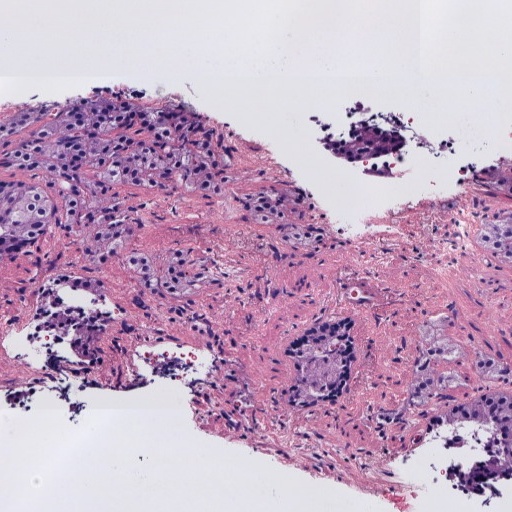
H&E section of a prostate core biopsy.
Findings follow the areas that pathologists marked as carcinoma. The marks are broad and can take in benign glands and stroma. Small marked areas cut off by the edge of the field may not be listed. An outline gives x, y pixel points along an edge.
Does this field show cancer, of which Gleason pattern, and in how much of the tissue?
Yes: adenocarcinoma of the prostate, Gleason pattern 5.
Pattern 5 in about 55% of the tissue.
Pattern 5:
0,110 0,265 15,257 28,287 20,315 0,331 9,371 39,385 70,383 101,366 99,336 137,327 147,341 208,353 205,404 222,432 255,430 257,387 273,371 290,372 287,404 304,421 339,411 362,322 322,322 283,350 234,347 246,317 297,310 301,294 276,292 259,276 320,268 327,224 292,222 240,264 229,240 260,215 299,205 304,189 266,184 222,203 204,229 171,233 178,203 222,194 241,177 245,154 234,135 166,100
502,206 478,230 478,244 497,285 511,296 511,308 488,323 464,318 413,332 408,392 390,430 418,430 441,417 492,417 506,430 511,460 511,206